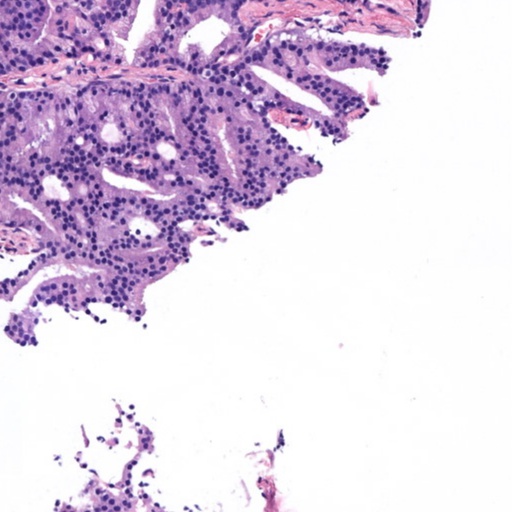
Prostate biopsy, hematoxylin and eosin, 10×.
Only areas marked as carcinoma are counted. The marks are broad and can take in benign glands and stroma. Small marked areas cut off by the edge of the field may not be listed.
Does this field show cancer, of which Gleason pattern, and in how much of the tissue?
Yes: adenocarcinoma, Gleason pattern 4.
Pattern 4 in about 75% of the tissue.
Cribriform glands are present.